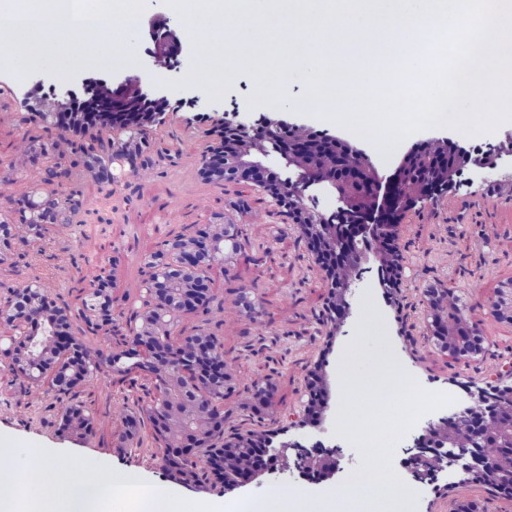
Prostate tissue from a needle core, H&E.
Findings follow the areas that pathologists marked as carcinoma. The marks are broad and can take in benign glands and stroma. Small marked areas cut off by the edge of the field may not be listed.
Diagnosis: adenocarcinoma
Gleason pattern 4: about 35% of the tissue
Cribriform pattern: absent.